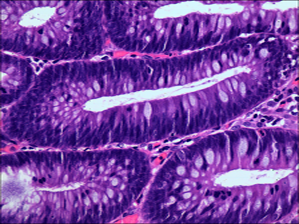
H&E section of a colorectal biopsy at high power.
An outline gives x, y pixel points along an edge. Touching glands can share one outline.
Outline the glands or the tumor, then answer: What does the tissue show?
Epithelium:
0,0 1,49 41,59 90,58 100,52 99,0
298,47 277,37 247,37 160,60 52,64 21,101 0,114 0,147 11,139 53,147 140,143 222,124 288,79 298,67
0,53 0,106 3,106 28,88 33,70 25,60
146,155 136,148 1,154 0,223 107,223 146,184
105,0 111,41 127,50 168,53 243,32 298,33 298,0
298,131 225,131 176,150 151,184 139,222 298,223
Low-grade dysplasia (intraepithelial neoplasia).